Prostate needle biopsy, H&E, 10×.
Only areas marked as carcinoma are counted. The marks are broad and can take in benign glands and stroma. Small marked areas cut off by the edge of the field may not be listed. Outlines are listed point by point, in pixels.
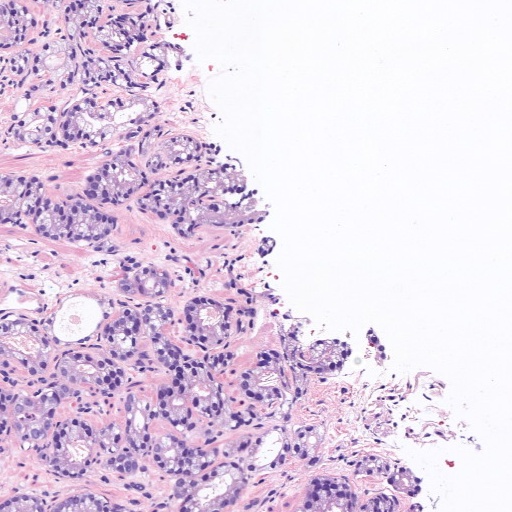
Diagnosis: adenocarcinoma of the prostate
Gleason pattern 3: nearly all of the tissue
Pattern 3:
(0, 315) (0, 511) (426, 511) (425, 480) (385, 447) (432, 440) (413, 395) (344, 380) (350, 358) (380, 369) (388, 348) (367, 327) (363, 350) (348, 330) (304, 338) (313, 320) (277, 281) (130, 246) (104, 277) (103, 333) (75, 356)
(0, 0) (0, 241) (263, 230) (242, 161) (203, 136) (177, 0)